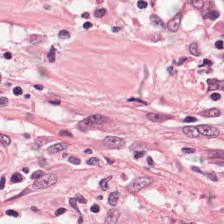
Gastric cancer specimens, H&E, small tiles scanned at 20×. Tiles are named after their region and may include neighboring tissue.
Tissue type: stroma.